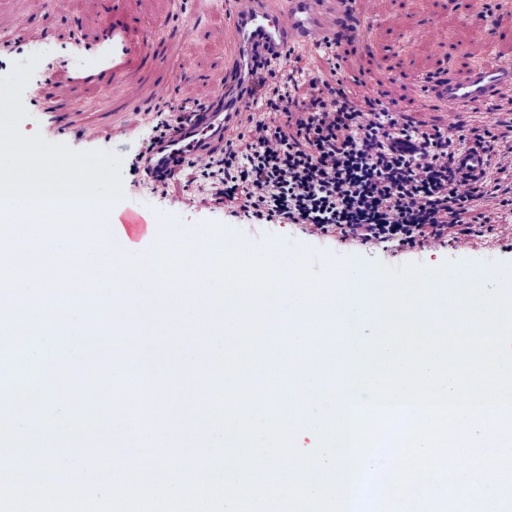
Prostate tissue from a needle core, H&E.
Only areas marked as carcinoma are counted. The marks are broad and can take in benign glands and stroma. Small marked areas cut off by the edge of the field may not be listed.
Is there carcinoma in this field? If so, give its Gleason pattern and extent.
No carcinoma. Benign prostate.